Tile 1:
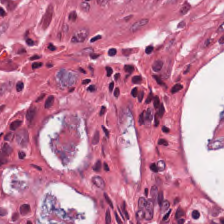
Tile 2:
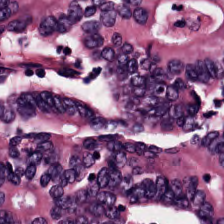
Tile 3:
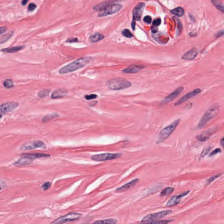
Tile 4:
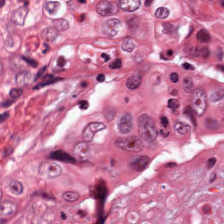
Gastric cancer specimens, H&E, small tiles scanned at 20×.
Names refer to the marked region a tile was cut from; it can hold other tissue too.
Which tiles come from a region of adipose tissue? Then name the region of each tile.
None of them.
Tile 1: tumor epithelium.
Tile 2: tumor epithelium.
Tile 3: smooth muscle.
Tile 4: tumor epithelium.